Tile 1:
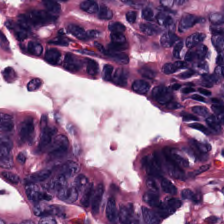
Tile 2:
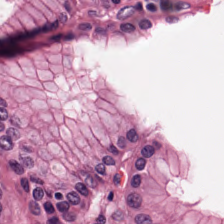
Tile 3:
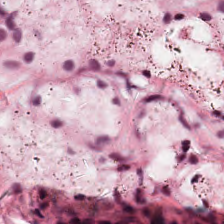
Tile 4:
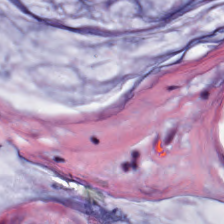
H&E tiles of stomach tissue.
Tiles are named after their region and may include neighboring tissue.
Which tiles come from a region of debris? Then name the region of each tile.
None of them.
Tile 1: tumor epithelium.
Tile 2: normal mucosa.
Tile 3: mucus.
Tile 4: mucus.